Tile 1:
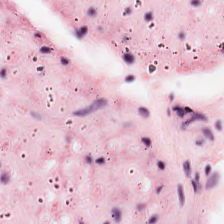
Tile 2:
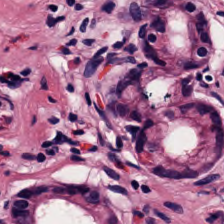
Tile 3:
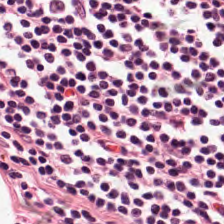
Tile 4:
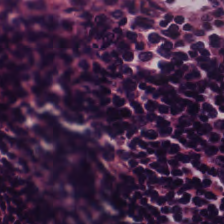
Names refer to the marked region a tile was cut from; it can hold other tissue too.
H&E tiles of stomach tissue.
Tile 1: debris.
Tile 2: tumor epithelium.
Tile 3: lymphocyte aggregate.
Tile 4: lymphocyte aggregate.